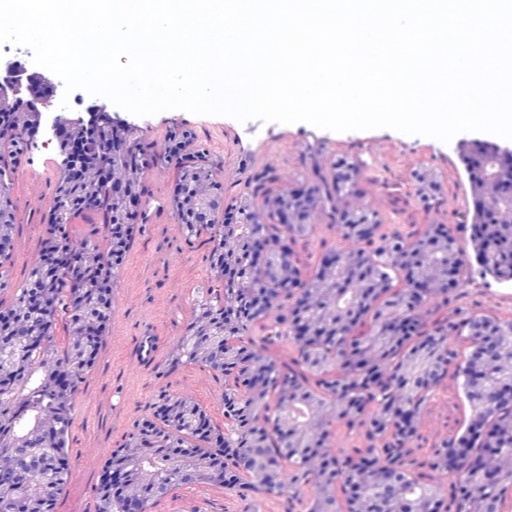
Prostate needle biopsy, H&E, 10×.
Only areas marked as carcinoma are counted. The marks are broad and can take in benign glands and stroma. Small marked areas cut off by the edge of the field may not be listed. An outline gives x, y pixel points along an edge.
Diagnosis: adenocarcinoma of the prostate
Gleason pattern 4: about 10% of the tissue
Cribriform pattern: absent.
Pattern 4:
60,200 33,268 0,314 0,511 55,511 67,496 67,402 90,381 112,316 111,273 93,258 87,234 72,251 73,218